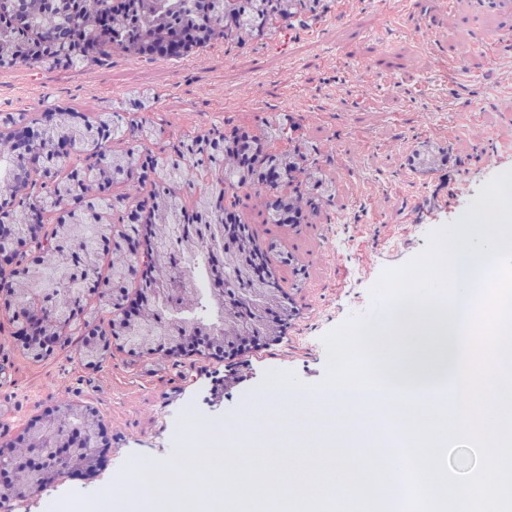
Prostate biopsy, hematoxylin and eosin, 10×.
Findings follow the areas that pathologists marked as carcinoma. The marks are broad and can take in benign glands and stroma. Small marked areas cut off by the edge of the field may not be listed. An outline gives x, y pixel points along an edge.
Diagnosis: adenocarcinoma of the prostate
Gleason pattern 4: about 65% of the tissue
No cribriform glands.
Pattern 4:
261,141 200,113 0,97 0,511 297,325 308,203
0,77 103,84 218,69 301,42 320,0 0,0